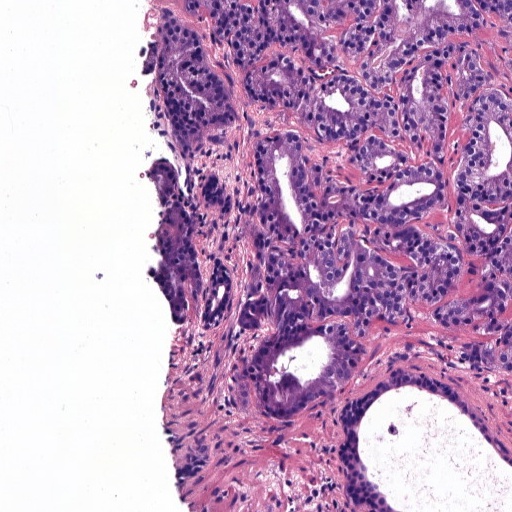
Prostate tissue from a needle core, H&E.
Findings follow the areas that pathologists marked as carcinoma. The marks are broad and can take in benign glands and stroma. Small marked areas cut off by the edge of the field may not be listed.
Diagnosis: adenocarcinoma
Gleason pattern 4: about 35% of the tissue
Gleason pattern 3: under 5% of the tissue